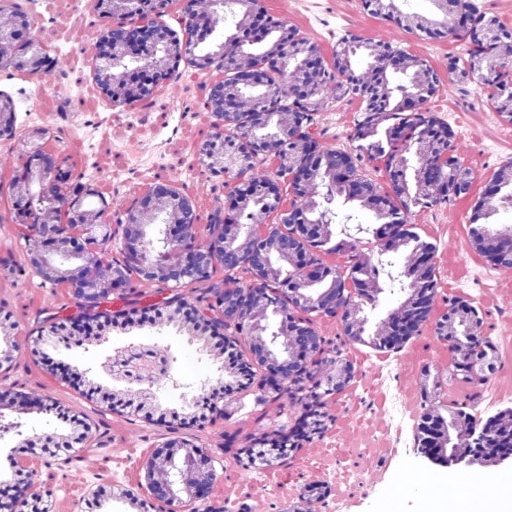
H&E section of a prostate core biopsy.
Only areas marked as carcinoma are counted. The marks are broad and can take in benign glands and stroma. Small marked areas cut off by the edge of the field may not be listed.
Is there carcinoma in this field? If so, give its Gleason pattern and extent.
Yes: adenocarcinoma of the prostate, Gleason patterns 3 and 4.
Pattern 3 in about 55% and pattern 4 in under 5% of the tissue.